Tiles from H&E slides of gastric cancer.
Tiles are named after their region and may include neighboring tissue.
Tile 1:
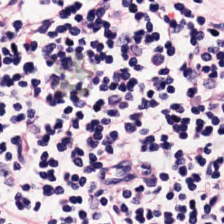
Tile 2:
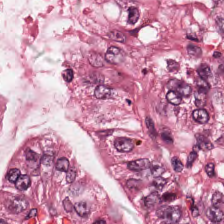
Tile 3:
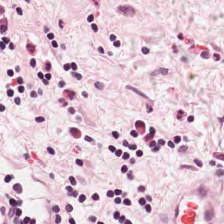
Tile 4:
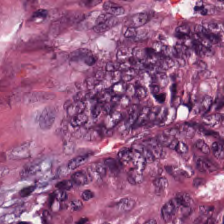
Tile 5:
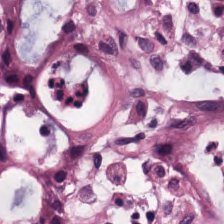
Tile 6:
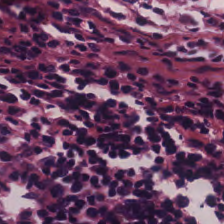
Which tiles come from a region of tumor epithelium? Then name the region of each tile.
Tiles 2, 4 and 5.
Tile 1: lymphocyte aggregate.
Tile 2: tumor epithelium.
Tile 3: stroma.
Tile 4: tumor epithelium.
Tile 5: tumor epithelium.
Tile 6: lymphocyte aggregate.